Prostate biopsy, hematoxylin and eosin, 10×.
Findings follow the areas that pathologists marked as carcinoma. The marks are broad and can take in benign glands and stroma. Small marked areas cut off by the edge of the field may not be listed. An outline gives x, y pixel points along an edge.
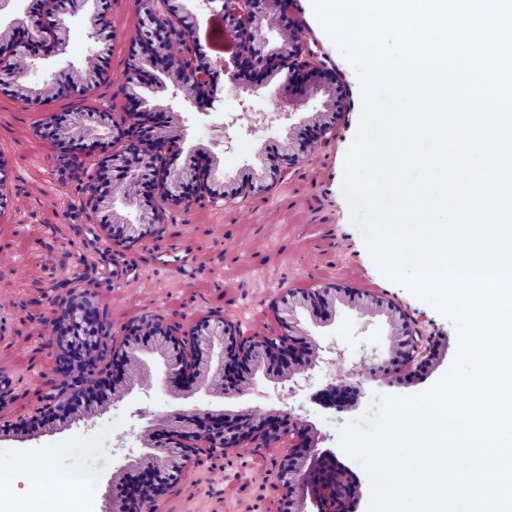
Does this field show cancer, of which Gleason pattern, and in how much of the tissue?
Benign prostatic tissue; no carcinoma.